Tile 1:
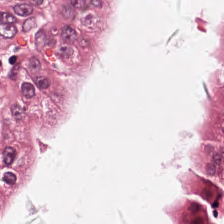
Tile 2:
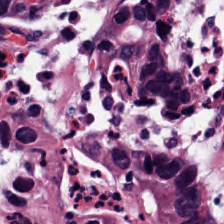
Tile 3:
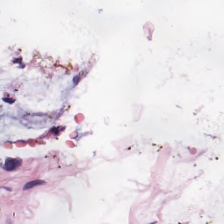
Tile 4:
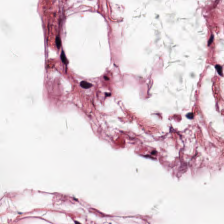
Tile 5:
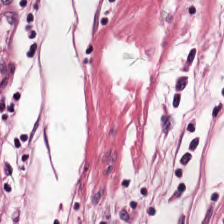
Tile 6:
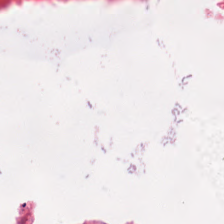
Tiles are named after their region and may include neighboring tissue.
H&E tiles of stomach tissue.
Tile 1: tumor epithelium.
Tile 2: tumor epithelium.
Tile 3: mucus.
Tile 4: adipose tissue.
Tile 5: muscle.
Tile 6: mucus.